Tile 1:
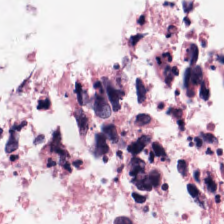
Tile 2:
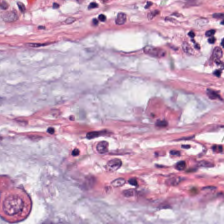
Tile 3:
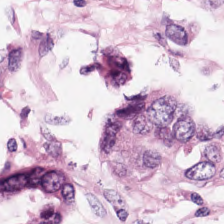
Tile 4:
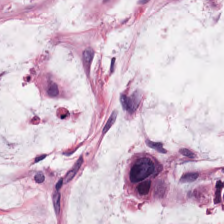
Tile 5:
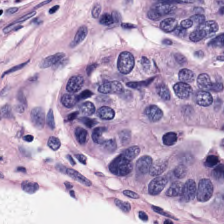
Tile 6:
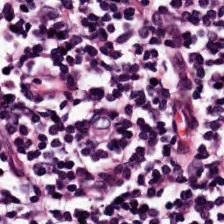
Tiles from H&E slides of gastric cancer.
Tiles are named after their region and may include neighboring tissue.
Tile 1: debris.
Tile 2: mucus.
Tile 3: tumor epithelium.
Tile 4: mucus.
Tile 5: tumor epithelium.
Tile 6: lymphocyte aggregate.